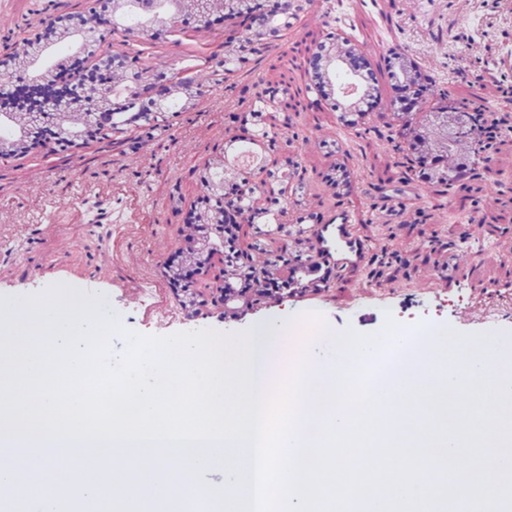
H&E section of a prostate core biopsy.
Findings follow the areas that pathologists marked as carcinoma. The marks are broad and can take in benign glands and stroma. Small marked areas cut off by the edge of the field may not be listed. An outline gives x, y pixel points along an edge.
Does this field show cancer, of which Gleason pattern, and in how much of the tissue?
Yes: prostatic adenocarcinoma, Gleason pattern 4.
Pattern 4 in nearly all of the tissue.
No cribriform glands.
Pattern 4:
0,0 0,204 97,210 226,302 511,317 511,0